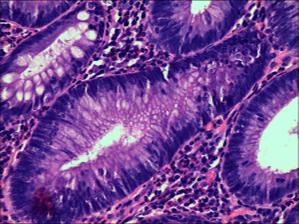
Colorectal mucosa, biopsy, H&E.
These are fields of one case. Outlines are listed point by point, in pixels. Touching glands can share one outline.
Epithelium in the picture above:
(0, 19) (37, 27) (53, 20) (76, 0) (0, 0)
(99, 0) (83, 0) (22, 40) (10, 54) (0, 50) (0, 119) (14, 119) (38, 108) (91, 59) (104, 27)
(266, 36) (242, 30) (168, 66) (74, 86) (47, 111) (11, 167) (16, 215) (27, 223) (70, 223) (118, 202) (262, 76) (270, 62)
(140, 221) (140, 223) (221, 223) (214, 219) (207, 219) (202, 216) (191, 215) (184, 218) (167, 214) (145, 217)
(151, 25) (164, 51) (196, 51) (220, 39) (247, 0) (151, 0)
(298, 68) (271, 80) (232, 127) (222, 178) (243, 202) (279, 202) (298, 190)
(266, 0) (268, 25) (274, 32) (275, 43) (289, 55) (298, 55) (298, 0)
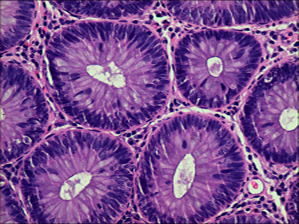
Epithelium in the picture above:
(33, 0) (0, 0) (0, 52) (25, 37) (33, 18)
(0, 62) (0, 163) (21, 156) (44, 131) (47, 104) (25, 69)
(0, 176) (0, 223) (25, 223) (24, 213) (17, 205) (8, 181)
(24, 162) (19, 183) (36, 223) (114, 223) (126, 209) (133, 160) (116, 137) (83, 129) (60, 132)
(50, 38) (43, 74) (52, 98) (76, 123) (124, 129) (149, 120) (163, 105) (166, 54) (146, 27) (79, 23)
(57, 0) (67, 11) (82, 17) (141, 14) (151, 3) (151, 0)
(221, 122) (183, 113) (155, 130) (142, 157) (137, 189) (149, 223) (205, 223) (234, 199) (244, 176) (244, 157)
(163, 0) (180, 22) (200, 25) (266, 23) (298, 14) (298, 0)
(181, 39) (175, 50) (179, 91) (202, 106) (228, 106) (259, 62) (258, 42) (249, 33) (203, 30)
(274, 222) (255, 213) (250, 213) (245, 216) (240, 216) (234, 219) (232, 218) (224, 219) (216, 223) (274, 223)
(273, 68) (246, 99) (240, 127) (253, 149) (268, 161) (297, 165) (298, 61)
(298, 179) (290, 184) (291, 198) (286, 204) (289, 223) (298, 223)
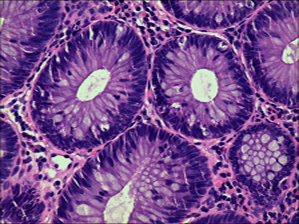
Epithelium in the picture above:
(60, 0) (0, 0) (0, 98) (29, 76) (61, 17)
(0, 120) (0, 177) (4, 178) (9, 174) (9, 167) (17, 153) (18, 143) (10, 125)
(0, 197) (0, 223) (36, 223) (44, 208) (44, 204) (37, 199) (38, 194) (26, 186) (16, 184)
(121, 21) (101, 20) (70, 38) (35, 84) (33, 118) (67, 152) (113, 138) (139, 111) (147, 84) (145, 53) (132, 28)
(206, 157) (153, 124) (139, 125) (74, 174) (54, 223) (180, 223) (211, 186)
(159, 47) (152, 83) (160, 117) (196, 138) (239, 129) (251, 113) (254, 92) (231, 45) (211, 35) (189, 34)
(161, 0) (164, 8) (179, 20) (211, 28) (236, 25) (260, 1)
(250, 223) (243, 216) (238, 215) (232, 210) (226, 210) (216, 215) (209, 215) (191, 223)
(275, 123) (260, 124) (243, 131) (230, 153) (237, 179) (262, 204) (268, 204) (280, 193) (277, 183) (289, 173) (294, 157) (291, 140)
(273, 0) (244, 29) (244, 57) (270, 99) (298, 105) (298, 0)
Impression: low-grade dysplasia (intraepithelial neoplasia).